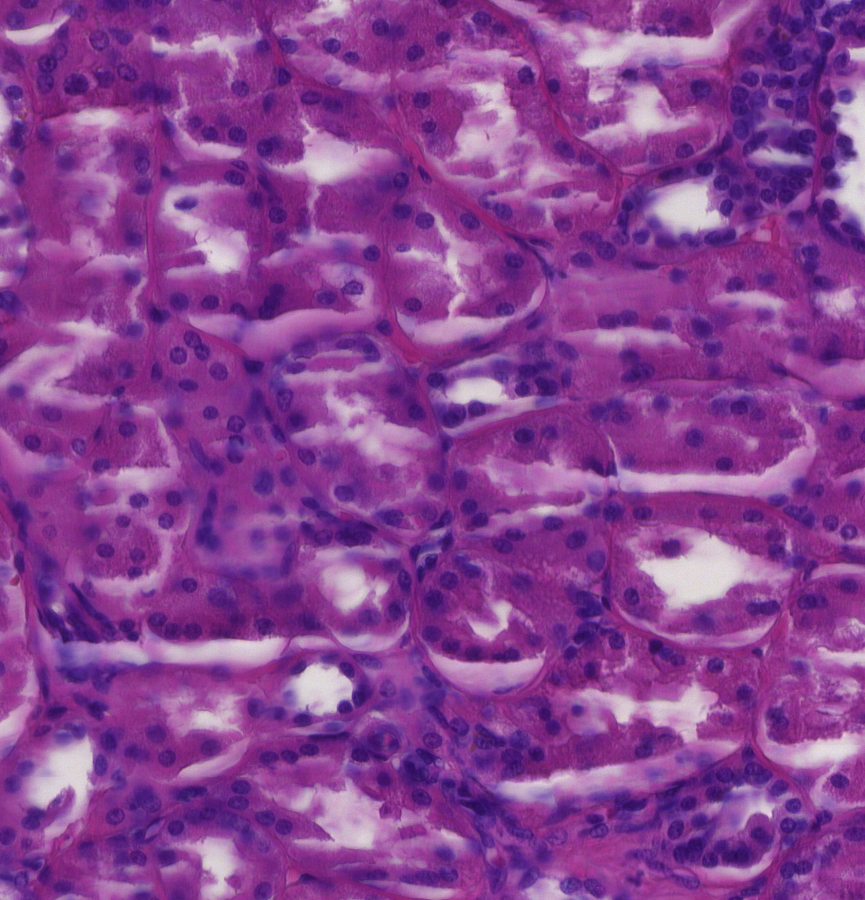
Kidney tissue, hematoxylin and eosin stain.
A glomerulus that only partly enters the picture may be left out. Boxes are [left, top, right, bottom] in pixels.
This field holds no glomerulus.